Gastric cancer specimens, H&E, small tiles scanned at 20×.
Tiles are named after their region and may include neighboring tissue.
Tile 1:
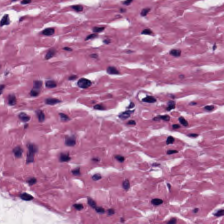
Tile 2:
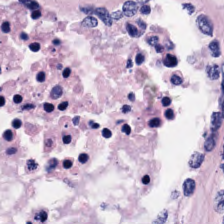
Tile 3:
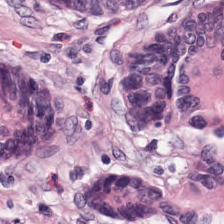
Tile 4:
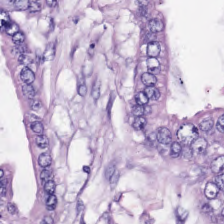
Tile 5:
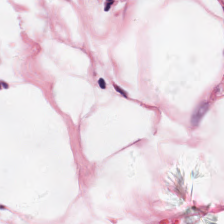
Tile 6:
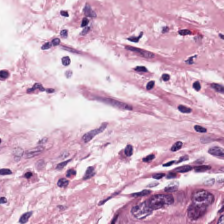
Tile 1: muscle.
Tile 2: debris.
Tile 3: tumor epithelium.
Tile 4: tumor epithelium.
Tile 5: adipose tissue.
Tile 6: stroma.